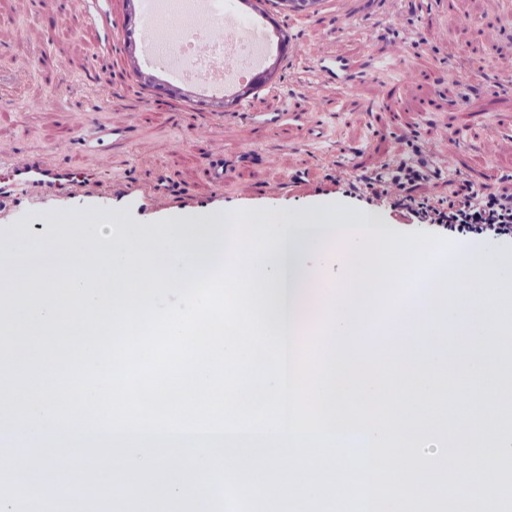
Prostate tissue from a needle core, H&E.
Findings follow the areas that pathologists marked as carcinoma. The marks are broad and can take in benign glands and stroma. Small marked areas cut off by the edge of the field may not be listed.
Diagnosis: adenocarcinoma
Gleason pattern 3: about 10% of the tissue